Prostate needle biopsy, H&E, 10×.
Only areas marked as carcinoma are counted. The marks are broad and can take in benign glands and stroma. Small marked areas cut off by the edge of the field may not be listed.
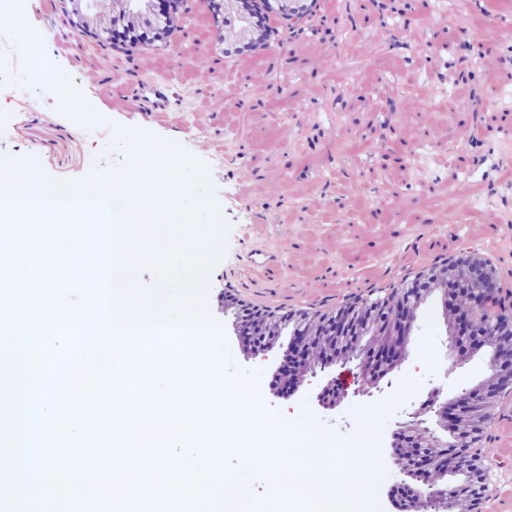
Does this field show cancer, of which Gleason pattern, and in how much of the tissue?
Benign prostatic tissue; no carcinoma.